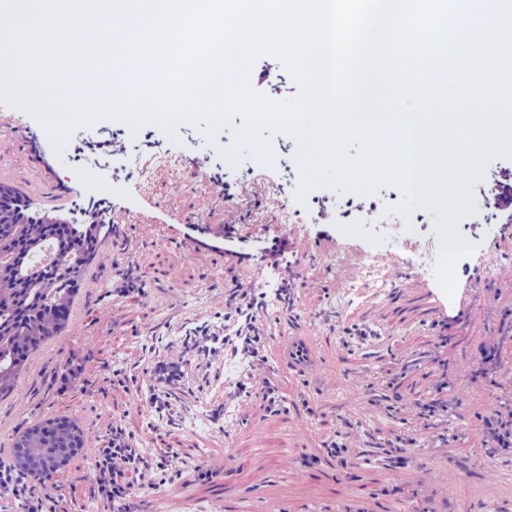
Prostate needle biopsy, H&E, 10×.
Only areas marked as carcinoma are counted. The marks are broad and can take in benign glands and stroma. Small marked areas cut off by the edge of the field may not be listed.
Adenocarcinoma, Gleason pattern 4 in about 15% of the tissue.
Cribriform pattern: absent.